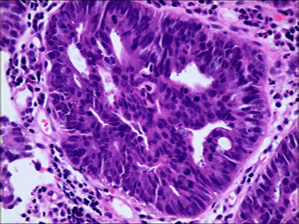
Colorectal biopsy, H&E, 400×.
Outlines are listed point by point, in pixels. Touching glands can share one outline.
Tumor:
0,0 0,50 12,52 15,37 22,33 29,23 22,25 18,15 24,8 20,0
0,117 0,136 2,138 0,161 11,161 28,156 30,145 23,132 23,127 4,116
2,166 0,167 0,205 4,208 11,208 18,203 20,199 13,197 12,189 9,184 10,174 6,168
65,2 47,23 45,44 72,167 169,215 196,218 266,132 260,45 138,0
298,128 289,132 272,156 267,172 258,175 235,215 236,223 280,222 290,194 298,188
This is colorectal adenocarcinoma.